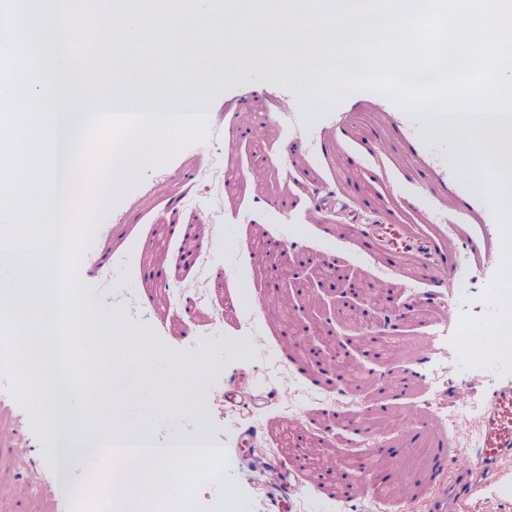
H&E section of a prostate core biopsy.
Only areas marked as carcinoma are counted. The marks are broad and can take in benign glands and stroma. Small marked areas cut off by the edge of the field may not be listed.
Benign prostatic tissue; no carcinoma.